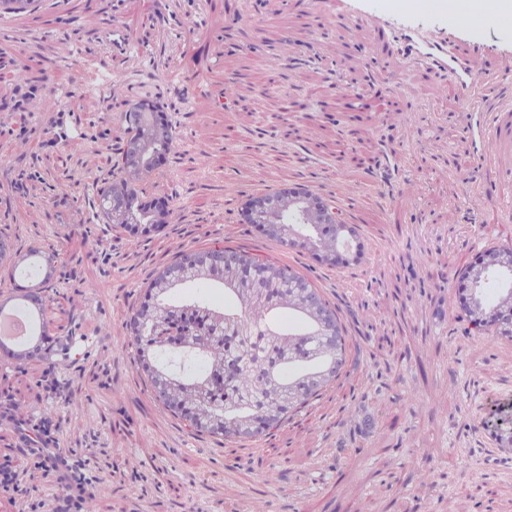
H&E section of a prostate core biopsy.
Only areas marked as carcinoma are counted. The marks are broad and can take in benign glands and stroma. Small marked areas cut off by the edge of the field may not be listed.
Prostatic adenocarcinoma, Gleason pattern 4 in about 15% and pattern 3 in about 10% of the tissue.
Cribriform glands are present.